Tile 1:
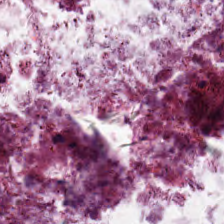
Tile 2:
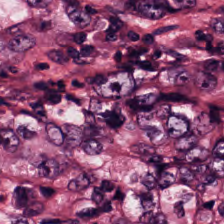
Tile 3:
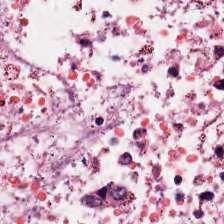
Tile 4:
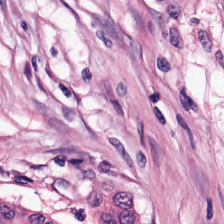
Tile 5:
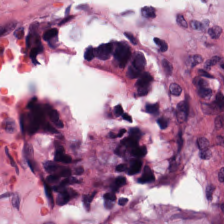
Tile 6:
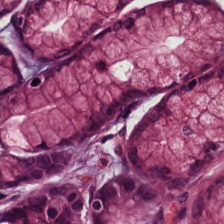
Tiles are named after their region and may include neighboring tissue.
Tiles from H&E slides of gastric cancer.
Tile 1: debris.
Tile 2: tumor epithelium.
Tile 3: debris.
Tile 4: stroma.
Tile 5: tumor epithelium.
Tile 6: normal gastric mucosa.